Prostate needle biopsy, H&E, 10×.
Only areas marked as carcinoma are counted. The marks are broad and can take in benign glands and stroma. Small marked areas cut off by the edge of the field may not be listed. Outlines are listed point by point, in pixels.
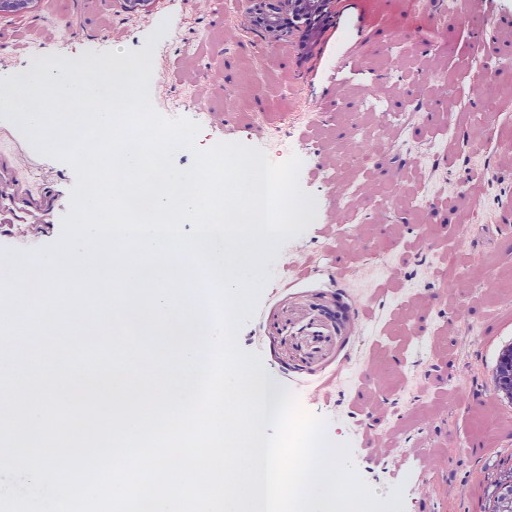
Prostatic adenocarcinoma, Gleason pattern 3 in about 80% of the tissue.
Pattern 3:
0,59 10,56 40,26 53,20 56,11 81,0 0,0
105,0 174,10 164,42 199,92 300,143 338,195 345,295 280,325 351,367 330,376 389,481 415,467 409,511 511,511 511,5